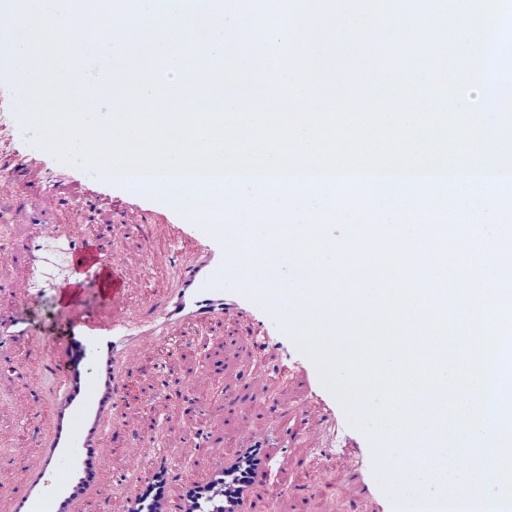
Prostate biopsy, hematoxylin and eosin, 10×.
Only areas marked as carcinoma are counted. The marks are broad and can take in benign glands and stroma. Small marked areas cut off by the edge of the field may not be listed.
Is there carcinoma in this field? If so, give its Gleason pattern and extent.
No carcinoma. Benign prostate.